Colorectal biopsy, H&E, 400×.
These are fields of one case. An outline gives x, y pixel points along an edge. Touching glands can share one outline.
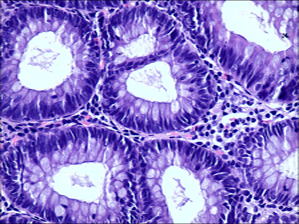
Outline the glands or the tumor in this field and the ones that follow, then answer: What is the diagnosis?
Glands in the picture above:
21,7 0,33 0,115 37,119 76,109 97,79 94,34 76,14
7,155 14,201 56,223 234,220 224,162 178,138 155,139 139,151 113,130 72,126
119,9 108,26 114,47 100,88 103,110 145,133 205,121 216,92 212,70 154,8 142,3
171,0 183,25 199,27 207,48 262,99 281,83 281,98 298,93 298,0
298,122 257,133 244,155 246,176 254,190 260,193 264,189 283,204 298,203
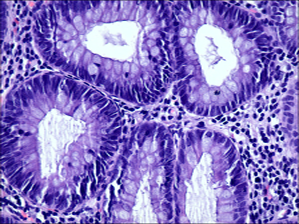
Glands in the picture above:
44,75 0,112 0,164 33,199 73,207 104,173 104,160 116,149 120,113 85,85
41,13 35,41 47,60 129,101 155,99 167,62 163,0 59,0
157,123 131,128 130,141 123,147 121,175 111,184 108,210 112,223 168,223 171,217 172,141
178,0 172,14 173,92 189,112 221,114 278,77 271,37 244,10 221,0
190,131 178,152 176,223 245,223 246,183 233,145 219,132
Low-grade dysplasia (intraepithelial neoplasia).